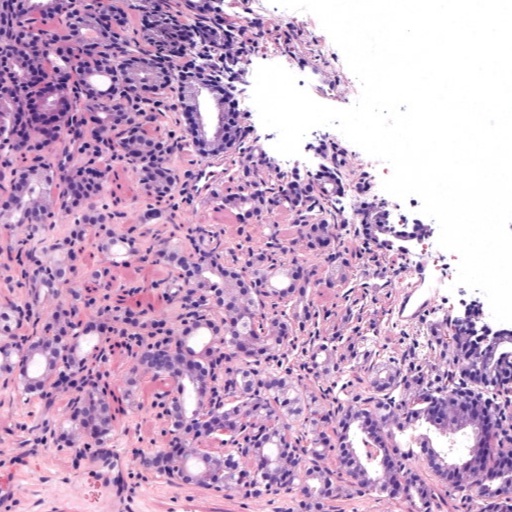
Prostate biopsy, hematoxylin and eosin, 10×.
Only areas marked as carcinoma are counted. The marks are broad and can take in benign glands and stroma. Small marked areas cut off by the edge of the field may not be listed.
Diagnosis: prostatic adenocarcinoma
Gleason pattern 4: about 60% of the tissue
No cribriform glands.